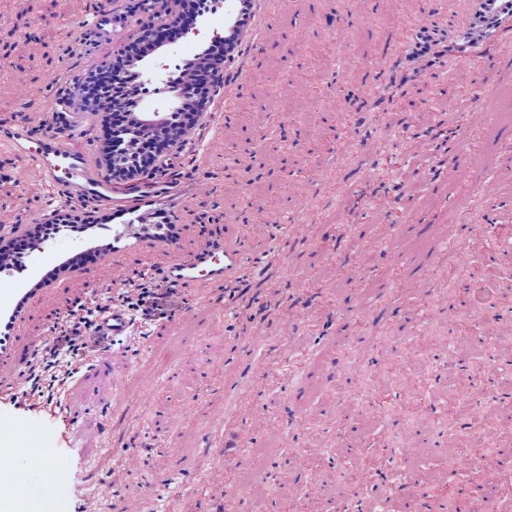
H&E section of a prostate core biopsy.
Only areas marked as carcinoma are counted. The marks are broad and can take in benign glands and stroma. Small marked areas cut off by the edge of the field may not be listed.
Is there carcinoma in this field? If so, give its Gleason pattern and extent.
Benign prostatic tissue; no carcinoma.